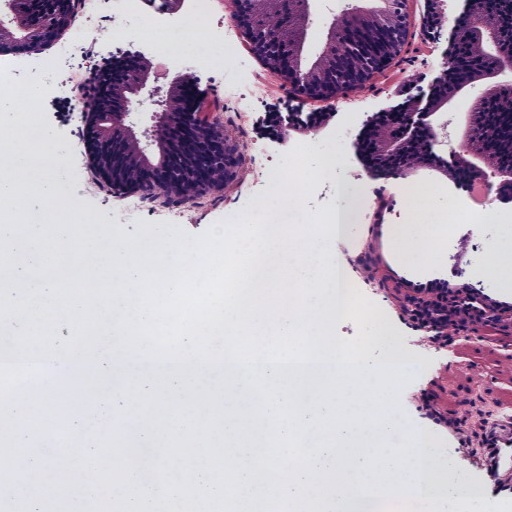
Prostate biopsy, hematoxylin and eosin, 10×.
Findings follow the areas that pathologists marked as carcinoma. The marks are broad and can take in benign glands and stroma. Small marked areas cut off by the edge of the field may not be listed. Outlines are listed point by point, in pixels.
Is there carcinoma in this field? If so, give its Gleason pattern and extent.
Benign prostatic tissue; no carcinoma.